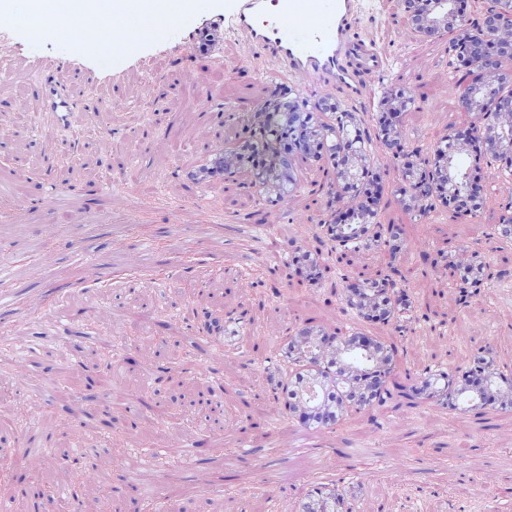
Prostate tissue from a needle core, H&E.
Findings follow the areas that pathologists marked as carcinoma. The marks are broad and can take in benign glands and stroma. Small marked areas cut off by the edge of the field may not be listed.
Diagnosis: adenocarcinoma
Gleason pattern 3: about 45% of the tissue